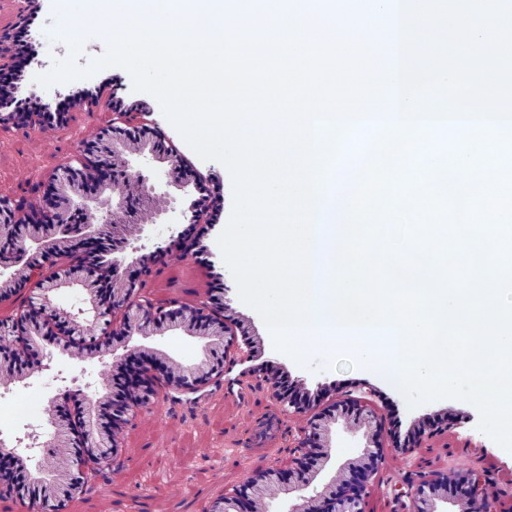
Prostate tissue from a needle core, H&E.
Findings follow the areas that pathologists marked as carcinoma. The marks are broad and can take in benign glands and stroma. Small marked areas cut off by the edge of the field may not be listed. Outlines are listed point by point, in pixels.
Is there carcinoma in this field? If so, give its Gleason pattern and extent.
No carcinoma. Benign prostate.